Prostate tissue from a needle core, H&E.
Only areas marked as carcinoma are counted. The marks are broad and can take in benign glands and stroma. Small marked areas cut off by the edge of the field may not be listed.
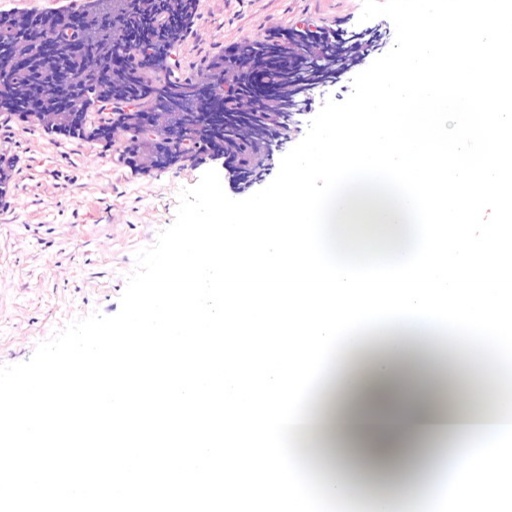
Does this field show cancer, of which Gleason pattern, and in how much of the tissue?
Yes: adenocarcinoma, Gleason pattern 5.
Pattern 5 in about 50% of the tissue.